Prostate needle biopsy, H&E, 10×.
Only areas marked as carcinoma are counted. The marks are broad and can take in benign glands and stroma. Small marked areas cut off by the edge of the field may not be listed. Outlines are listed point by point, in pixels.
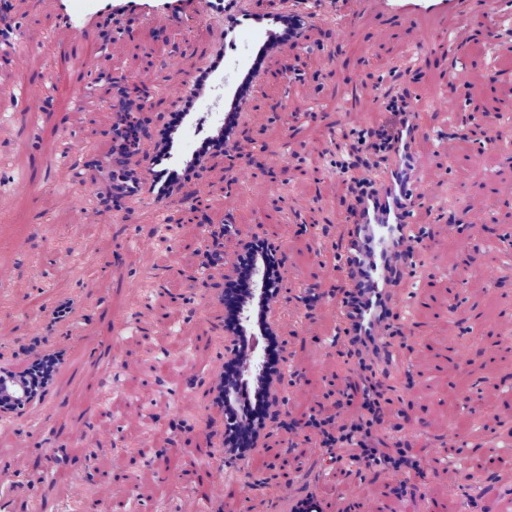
No carcinoma. Benign prostate.